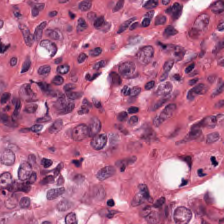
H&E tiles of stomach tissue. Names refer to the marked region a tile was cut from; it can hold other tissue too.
Tissue type: tumor epithelium.
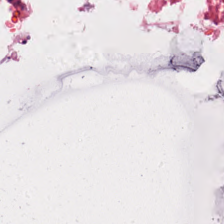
Tissue type: mucin.
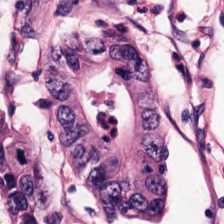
Tissue type: tumor epithelium.
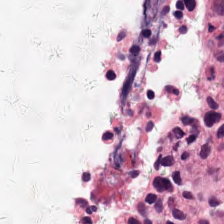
Tissue type: debris.